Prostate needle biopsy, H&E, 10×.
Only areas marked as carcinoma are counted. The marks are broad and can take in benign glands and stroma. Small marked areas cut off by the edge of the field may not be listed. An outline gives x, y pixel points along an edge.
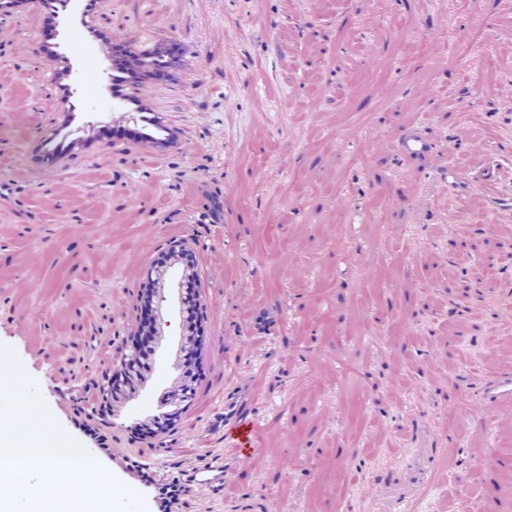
No carcinoma. Benign prostate.